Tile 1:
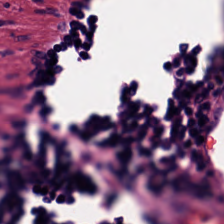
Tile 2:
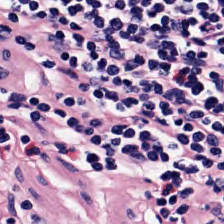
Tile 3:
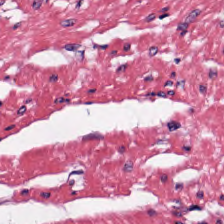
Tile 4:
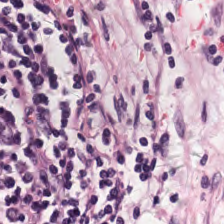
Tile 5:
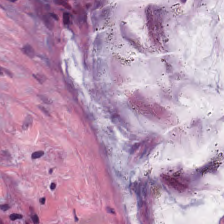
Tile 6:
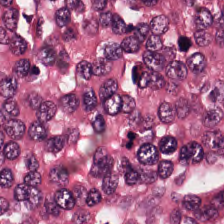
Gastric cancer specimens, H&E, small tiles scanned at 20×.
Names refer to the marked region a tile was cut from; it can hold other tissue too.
Tile 1: lymphocyte aggregate.
Tile 2: lymphocyte aggregate.
Tile 3: smooth muscle.
Tile 4: lymphocyte aggregate.
Tile 5: mucin.
Tile 6: tumor epithelium.